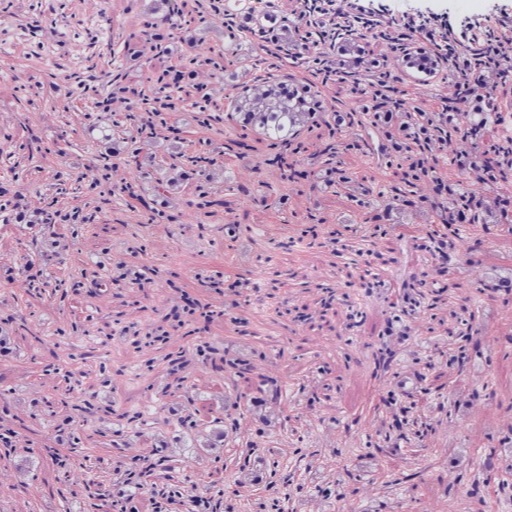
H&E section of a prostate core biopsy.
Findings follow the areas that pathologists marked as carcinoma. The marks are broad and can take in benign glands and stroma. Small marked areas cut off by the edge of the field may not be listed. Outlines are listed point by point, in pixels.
Adenocarcinoma of the prostate, Gleason pattern 5 in nearly all of the tissue.
Pattern 5:
(0, 0) (0, 511) (511, 511) (511, 87) (281, 0)